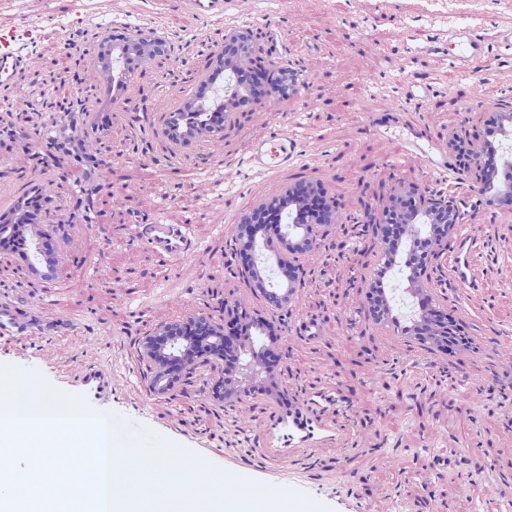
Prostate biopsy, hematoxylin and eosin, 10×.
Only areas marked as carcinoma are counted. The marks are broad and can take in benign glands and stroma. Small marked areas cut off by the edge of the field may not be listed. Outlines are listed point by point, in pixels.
Benign prostatic tissue; no carcinoma.